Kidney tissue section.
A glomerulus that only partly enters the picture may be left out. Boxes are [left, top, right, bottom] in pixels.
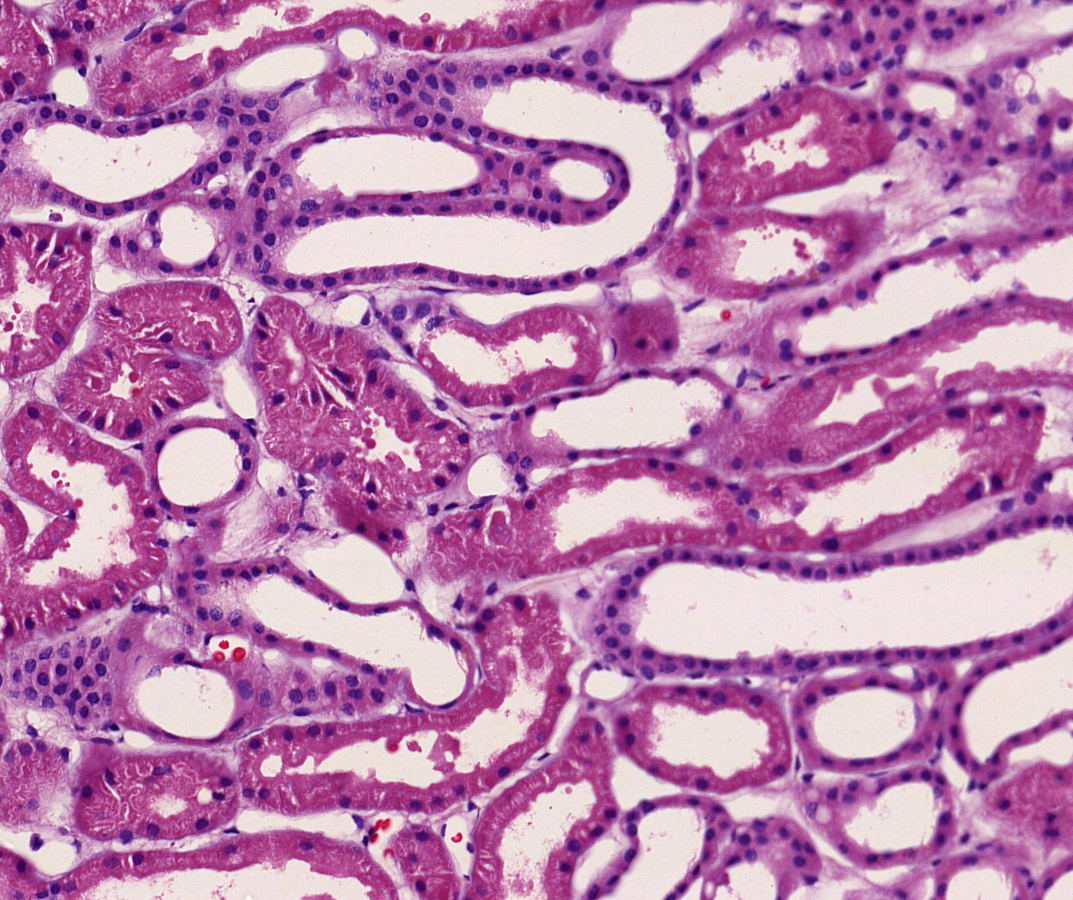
No glomeruli in this field.